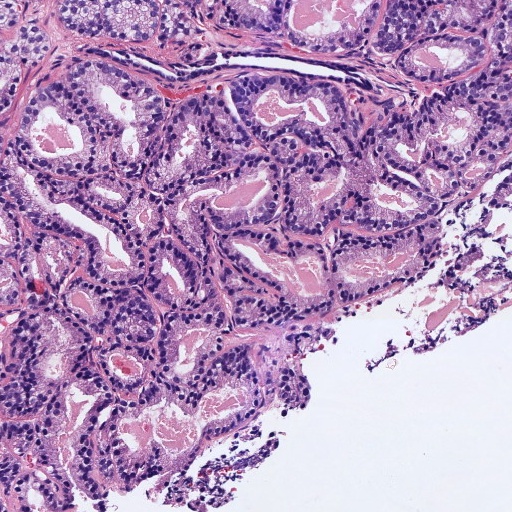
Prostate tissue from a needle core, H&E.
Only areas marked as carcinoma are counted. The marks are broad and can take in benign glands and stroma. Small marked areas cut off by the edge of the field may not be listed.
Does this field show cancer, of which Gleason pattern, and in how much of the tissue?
Yes: adenocarcinoma of the prostate, Gleason pattern 3.
Pattern 3 in nearly all of the tissue.